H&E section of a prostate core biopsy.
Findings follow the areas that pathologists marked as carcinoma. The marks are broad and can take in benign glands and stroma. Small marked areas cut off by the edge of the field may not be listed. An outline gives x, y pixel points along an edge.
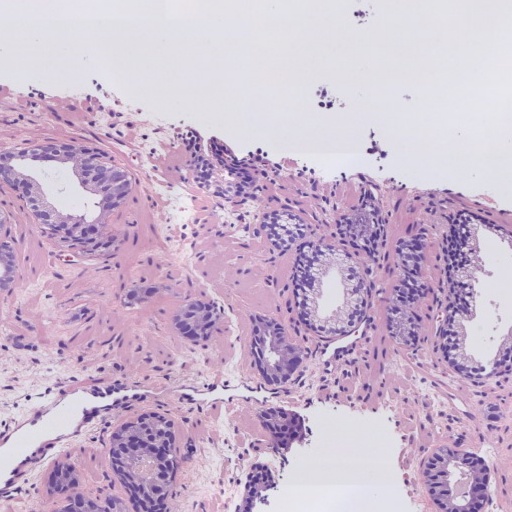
Diagnosis: adenocarcinoma of the prostate
Gleason pattern 3: about 60% of the tissue
Pattern 3:
(0, 194) (0, 308) (7, 301) (11, 299) (11, 297) (16, 291) (18, 283) (22, 280) (22, 277) (26, 270) (26, 266) (24, 264) (24, 256) (22, 254) (22, 246) (20, 245) (20, 242) (18, 241) (18, 237) (16, 236) (15, 233) (15, 224) (13, 222) (13, 216) (11, 214) (11, 207) (9, 206) (7, 199)
(0, 150) (0, 183) (47, 228) (64, 253) (106, 266) (119, 292) (119, 312) (170, 312) (173, 341) (203, 365) (203, 376) (193, 387) (89, 380) (56, 388) (0, 431) (0, 450) (67, 399) (79, 400) (79, 416) (69, 430) (41, 438) (0, 476) (0, 511) (16, 508) (41, 481) (41, 511) (174, 511) (178, 492) (205, 458) (203, 439) (193, 432) (188, 411) (212, 379) (218, 333) (232, 315) (254, 333) (247, 423) (260, 451) (238, 470) (214, 511) (268, 509) (279, 489) (283, 459) (311, 431) (310, 420) (285, 405) (285, 391) (310, 372) (316, 345) (358, 345) (370, 334) (379, 334) (397, 360) (427, 355) (469, 399) (466, 421) (449, 418) (414, 477) (414, 509) (500, 511) (496, 453) (509, 433) (509, 418) (498, 398) (511, 382) (511, 322) (504, 321) (495, 298) (487, 301) (493, 310) (487, 338) (492, 354) (476, 356) (469, 350) (470, 324) (479, 316) (481, 280) (496, 274) (483, 256) (482, 237) (493, 236) (511, 251) (511, 213) (477, 203) (456, 209) (438, 226) (420, 216) (411, 221) (407, 201) (393, 184) (382, 182) (349, 194) (338, 173) (251, 173) (247, 159) (224, 142) (180, 137) (186, 182) (214, 195) (229, 239) (274, 253) (275, 262) (292, 271) (267, 304) (234, 305) (198, 299) (186, 290) (184, 270) (135, 274) (136, 256) (144, 245) (135, 227) (142, 175) (112, 135) (68, 131)